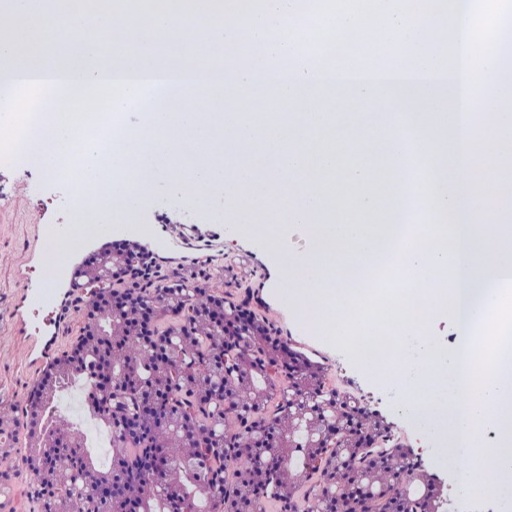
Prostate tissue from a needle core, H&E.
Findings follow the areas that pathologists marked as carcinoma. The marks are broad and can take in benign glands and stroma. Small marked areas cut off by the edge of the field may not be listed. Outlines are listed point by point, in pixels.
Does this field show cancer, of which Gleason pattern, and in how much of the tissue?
Yes: adenocarcinoma, Gleason pattern 4.
Pattern 4 in about 80% of the tissue.
No cribriform glands.
Pattern 4:
0,377 0,511 11,511 15,503 11,457 19,449 19,423 11,407 5,402 5,389
67,290 27,419 35,511 449,511 212,258 119,242